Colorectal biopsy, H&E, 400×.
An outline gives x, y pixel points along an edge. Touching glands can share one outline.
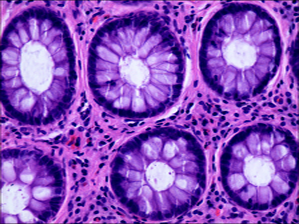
Findings: bland colorectal crypts without dysplasia.
Crypts:
(35, 6) (14, 16) (0, 35) (0, 103) (11, 117) (39, 125) (64, 113) (76, 74) (66, 24) (47, 7)
(0, 151) (0, 223) (49, 223) (63, 201) (60, 165) (43, 156) (39, 149)
(147, 11) (103, 24) (90, 42) (87, 74) (94, 97) (126, 118) (165, 111) (177, 99) (184, 76) (179, 43) (164, 21)
(153, 128) (122, 145) (111, 168) (115, 196) (140, 216) (175, 216) (190, 209) (203, 191) (203, 149) (188, 132)
(231, 3) (207, 23) (199, 66) (208, 86) (224, 98) (240, 100) (259, 92) (274, 75) (280, 45) (278, 27) (266, 10)
(258, 123) (244, 127) (224, 146) (222, 184) (244, 208) (269, 209) (295, 186) (298, 144) (290, 132)